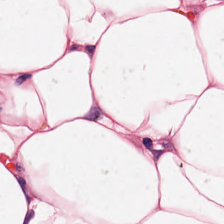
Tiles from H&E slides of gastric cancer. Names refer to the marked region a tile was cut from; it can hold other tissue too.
Tissue class: adipose tissue.
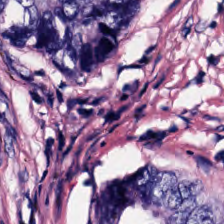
Tissue class: tumor epithelium.
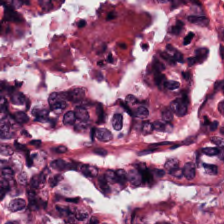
Tissue class: tumor epithelium.
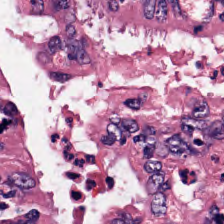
Tissue class: tumor epithelium.